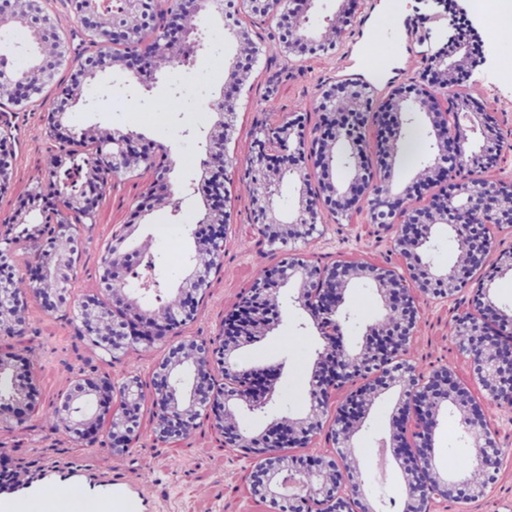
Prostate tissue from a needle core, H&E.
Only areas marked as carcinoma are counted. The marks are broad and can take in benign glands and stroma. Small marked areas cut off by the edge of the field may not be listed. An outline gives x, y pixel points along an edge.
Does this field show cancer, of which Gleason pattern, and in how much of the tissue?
Yes: adenocarcinoma, Gleason patterns 3 and 4.
Pattern 3 in about 80% and pattern 4 in under 5% of the tissue.
Pattern 3:
0,2 0,30 35,48 23,68 0,51 0,420 18,430 39,411 35,368 2,348 29,297 78,322 95,355 58,404 78,451 112,400 99,450 128,455 148,388 162,444 214,413 245,454 277,454 249,477 257,511 485,501 506,435 466,382 416,377 405,350 421,303 457,298 511,233 511,141 493,108 447,106 425,82 377,96 352,82 275,121 363,0 73,0 86,38 69,45 60,0
Pattern 4:
511,243 491,259 487,268 484,267 484,273 475,291 475,314 480,322 501,334 511,344 511,302 494,300 494,284 511,279